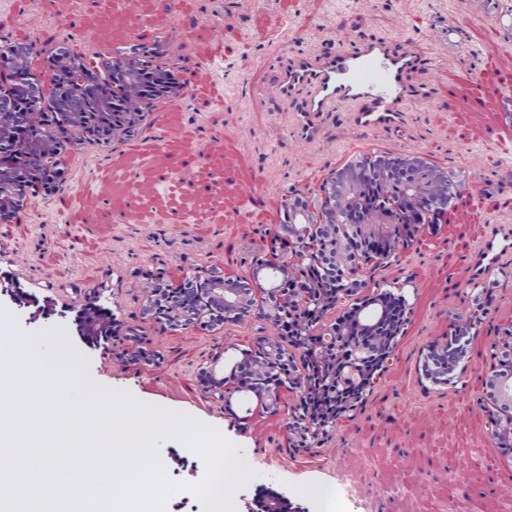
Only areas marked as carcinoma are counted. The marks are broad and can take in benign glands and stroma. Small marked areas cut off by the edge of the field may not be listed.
Prostate tissue from a needle core, H&E.
Prostatic adenocarcinoma, Gleason pattern 4 in about 40% of the tissue.
Cribriform pattern: absent.